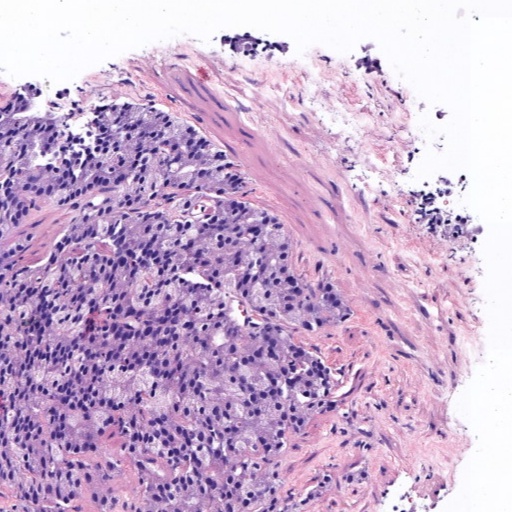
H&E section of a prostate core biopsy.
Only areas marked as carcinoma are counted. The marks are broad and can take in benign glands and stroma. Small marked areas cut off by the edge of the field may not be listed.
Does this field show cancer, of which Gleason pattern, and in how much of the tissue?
Yes: adenocarcinoma, Gleason pattern 4.
Pattern 4 in about 55% of the tissue.
Cribriform glands are present.